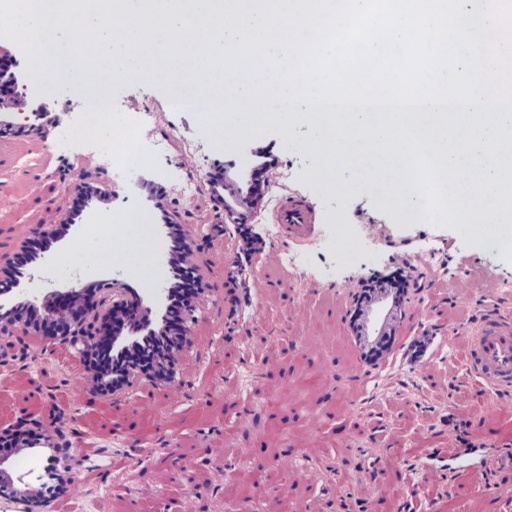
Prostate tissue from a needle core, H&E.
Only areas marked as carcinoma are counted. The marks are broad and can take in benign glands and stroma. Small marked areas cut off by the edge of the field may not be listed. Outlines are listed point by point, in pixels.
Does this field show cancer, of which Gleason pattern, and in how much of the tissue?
No carcinoma. Benign prostate.